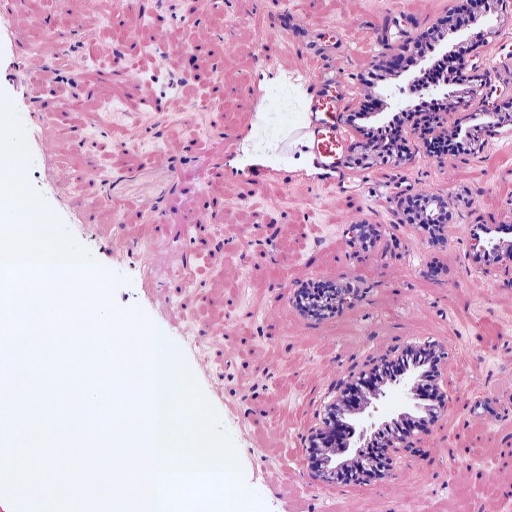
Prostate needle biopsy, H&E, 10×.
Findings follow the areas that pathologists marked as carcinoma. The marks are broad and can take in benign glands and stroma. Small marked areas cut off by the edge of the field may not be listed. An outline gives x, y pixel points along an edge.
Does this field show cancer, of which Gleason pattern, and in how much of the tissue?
No carcinoma. Benign prostate.